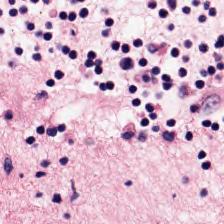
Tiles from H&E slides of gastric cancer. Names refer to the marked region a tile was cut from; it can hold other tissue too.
Region of debris.
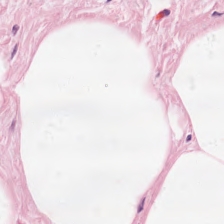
Region of adipose tissue.
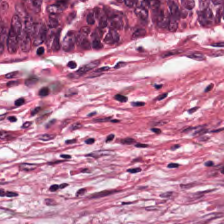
Region of stroma.
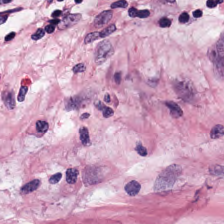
Region of stroma.
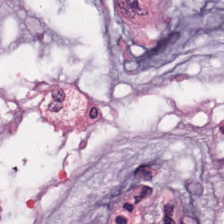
Region of mucin.
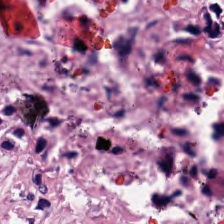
Region of debris.
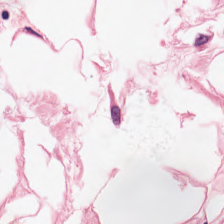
Region of adipose tissue.
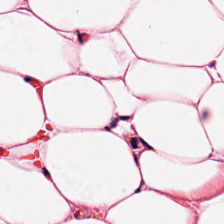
Region of adipose tissue.